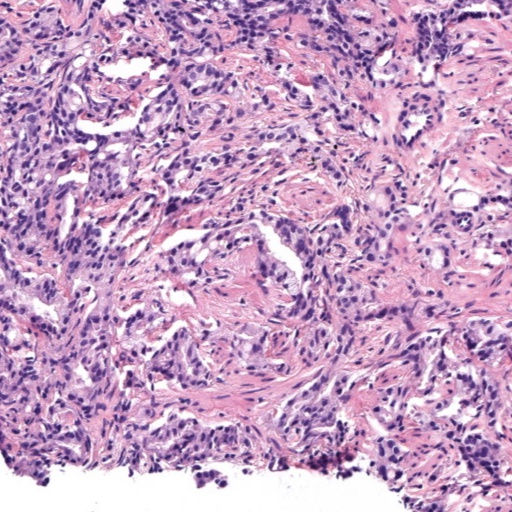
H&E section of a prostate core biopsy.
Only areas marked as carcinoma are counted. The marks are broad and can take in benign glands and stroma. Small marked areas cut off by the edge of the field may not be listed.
Adenocarcinoma of the prostate, Gleason pattern 4 in under 5% of the tissue.
No cribriform glands.